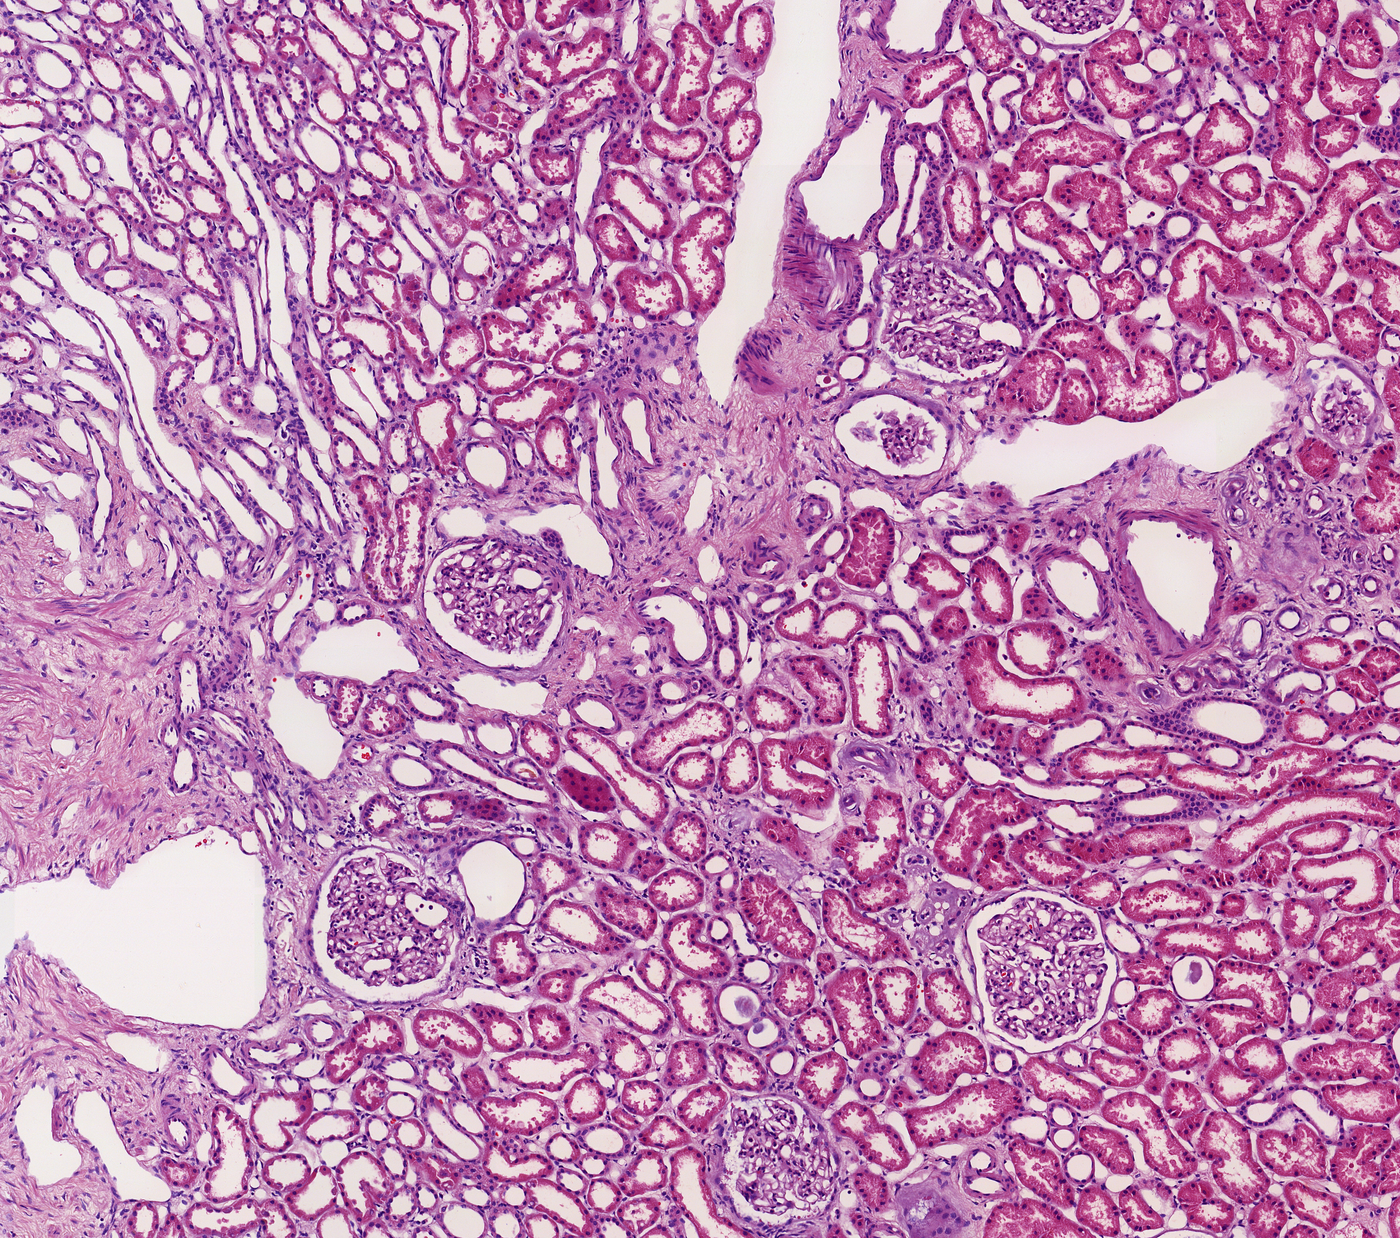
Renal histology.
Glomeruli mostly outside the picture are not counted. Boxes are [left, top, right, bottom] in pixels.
8 glomeruli, none sclerosed.
Normal:
- [307, 846, 471, 1012]
- [418, 538, 572, 680]
- [705, 1092, 841, 1237]
- [830, 389, 959, 481]
- [875, 254, 1027, 393]
- [965, 885, 1118, 1053]
- [994, 0, 1137, 49] (cut by the edge)
- [1312, 367, 1386, 454]